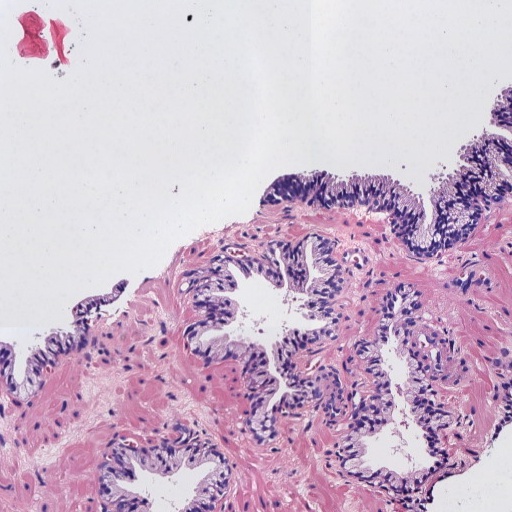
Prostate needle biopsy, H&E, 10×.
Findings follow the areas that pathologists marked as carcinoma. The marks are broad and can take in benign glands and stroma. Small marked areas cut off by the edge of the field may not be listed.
No carcinoma. Benign prostate.